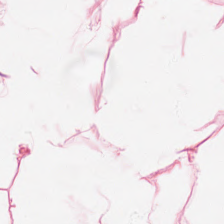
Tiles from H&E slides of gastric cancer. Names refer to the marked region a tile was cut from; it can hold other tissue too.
Tissue class: adipose tissue.
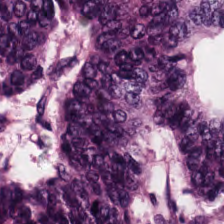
Tissue class: tumor epithelium.
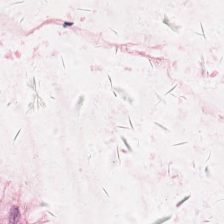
Tissue class: mucus.
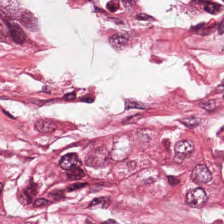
Tissue class: tumor epithelium.
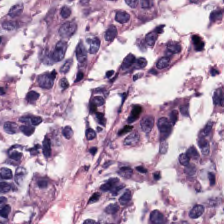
Tissue class: tumor epithelium.
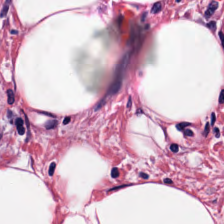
Tissue class: adipose tissue.